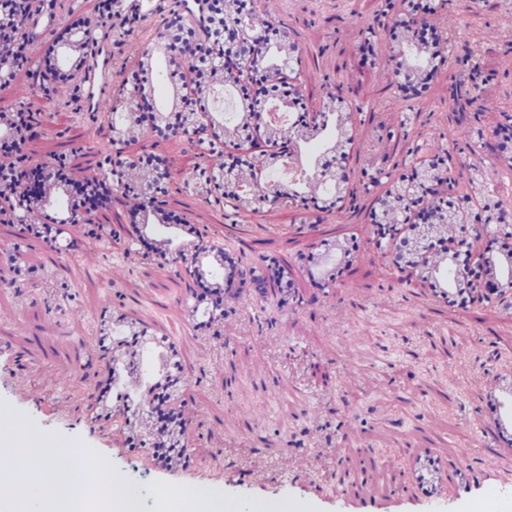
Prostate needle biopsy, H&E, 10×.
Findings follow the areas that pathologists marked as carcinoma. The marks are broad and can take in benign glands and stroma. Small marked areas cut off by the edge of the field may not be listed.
Diagnosis: adenocarcinoma of the prostate
Gleason pattern 4: about 55% of the tissue